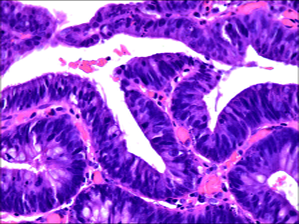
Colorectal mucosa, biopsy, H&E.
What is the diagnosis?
High-grade dysplasia (intraepithelial neoplasia).